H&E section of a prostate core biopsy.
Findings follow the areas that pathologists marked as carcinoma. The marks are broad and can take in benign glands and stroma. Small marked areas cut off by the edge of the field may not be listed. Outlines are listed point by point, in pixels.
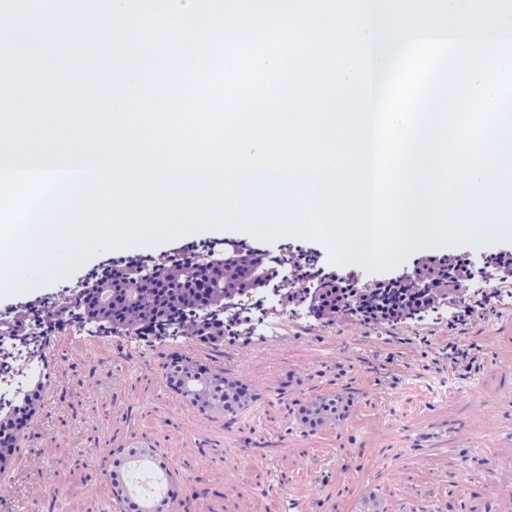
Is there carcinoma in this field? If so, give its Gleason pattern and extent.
Yes: prostatic adenocarcinoma, Gleason pattern 4.
Pattern 4 in about 50% of the tissue.
No cribriform glands.
Pattern 4:
(511, 253) (366, 278) (323, 271) (293, 252) (222, 247) (85, 280) (0, 325) (0, 478) (42, 424) (70, 353) (94, 335) (140, 347) (221, 427) (237, 421) (247, 394) (275, 420) (338, 423) (356, 400) (343, 365) (371, 397) (390, 395) (404, 382) (407, 346) (437, 380) (488, 375) (497, 359) (483, 329) (458, 309) (488, 304) (511, 319)
(104, 447) (100, 468) (112, 511) (179, 510) (188, 485) (188, 469) (183, 459) (153, 436) (134, 435)